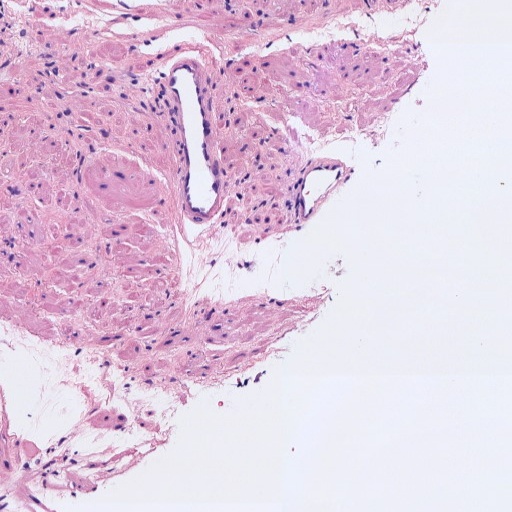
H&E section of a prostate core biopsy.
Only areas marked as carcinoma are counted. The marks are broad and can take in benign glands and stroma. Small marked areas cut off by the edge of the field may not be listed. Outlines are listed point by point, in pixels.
No carcinoma. Benign prostate.